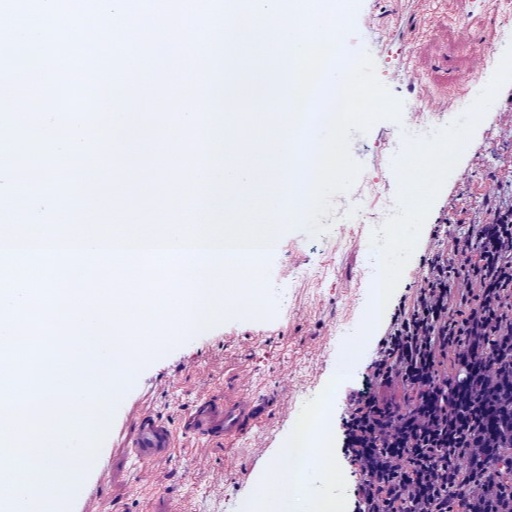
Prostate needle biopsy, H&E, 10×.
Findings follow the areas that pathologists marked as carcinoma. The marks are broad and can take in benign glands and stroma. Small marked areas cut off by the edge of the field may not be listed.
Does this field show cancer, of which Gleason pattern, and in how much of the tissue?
Yes: prostatic adenocarcinoma, Gleason pattern 5.
Pattern 5 in about 30% of the tissue.